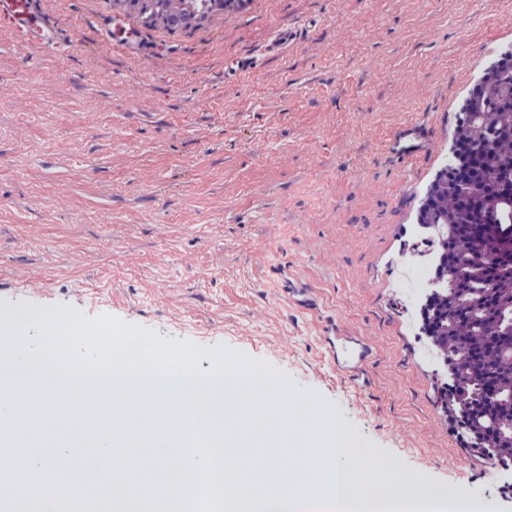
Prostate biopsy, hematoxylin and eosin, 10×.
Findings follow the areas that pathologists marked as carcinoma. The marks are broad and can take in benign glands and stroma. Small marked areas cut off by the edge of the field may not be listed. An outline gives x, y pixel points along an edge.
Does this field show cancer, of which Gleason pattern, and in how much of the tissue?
Yes: adenocarcinoma, Gleason pattern 4.
Pattern 4 in about 15% of the tissue.
Pattern 4:
105,0 133,23 158,34 182,32 199,10 197,0
510,62 455,114 418,242 444,263 426,333 426,398 437,431 511,494